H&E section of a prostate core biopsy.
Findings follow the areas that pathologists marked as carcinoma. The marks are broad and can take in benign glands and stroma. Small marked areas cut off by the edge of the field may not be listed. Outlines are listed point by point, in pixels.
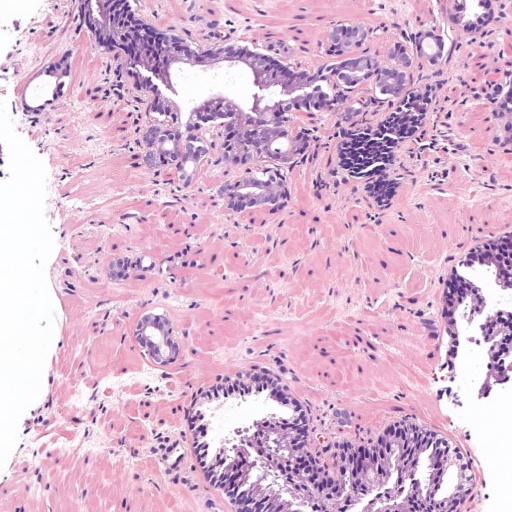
Diagnosis: adenocarcinoma of the prostate
Gleason pattern 3: about 10% of the tissue
Pattern 3:
136,308 128,334 132,359 142,370 154,374 173,370 184,363 189,341 174,310 157,305
134,165 146,180 159,180 168,173 181,195 203,200 225,214 249,218 287,207 296,173 311,157 314,144 308,130 299,125 256,132 227,123 181,136 167,121 158,119 142,128
443,32 419,26 403,40 388,41 373,40 369,26 361,18 341,18 328,26 323,39 330,60 328,72 341,98 341,122 367,119 407,92 417,73 439,66 446,50